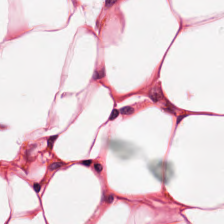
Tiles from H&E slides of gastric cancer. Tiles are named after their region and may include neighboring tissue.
Tissue type: adipose tissue.
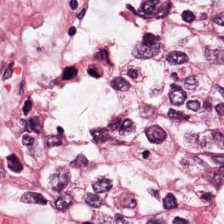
Tissue type: tumor epithelium.